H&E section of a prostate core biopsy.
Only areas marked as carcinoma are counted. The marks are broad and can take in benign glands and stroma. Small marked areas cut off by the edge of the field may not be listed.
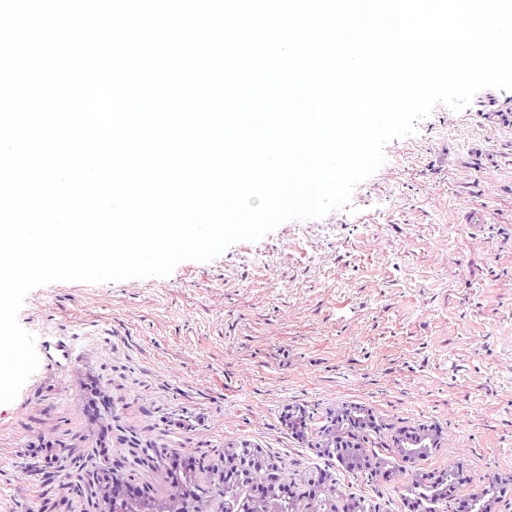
Diagnosis: prostatic adenocarcinoma
Gleason pattern 4: about 40% of the tissue